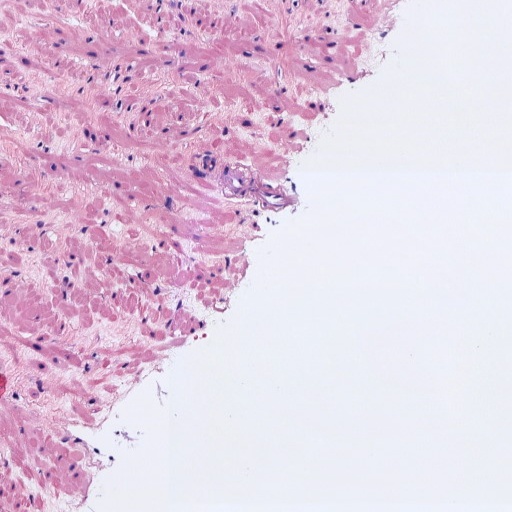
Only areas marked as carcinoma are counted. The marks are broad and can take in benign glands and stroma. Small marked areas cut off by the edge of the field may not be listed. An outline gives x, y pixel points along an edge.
Prostate biopsy, hematoxylin and eosin, 10×.
No carcinoma. Benign prostate.